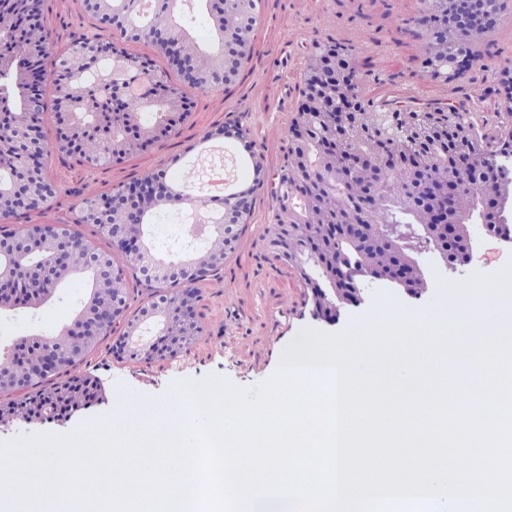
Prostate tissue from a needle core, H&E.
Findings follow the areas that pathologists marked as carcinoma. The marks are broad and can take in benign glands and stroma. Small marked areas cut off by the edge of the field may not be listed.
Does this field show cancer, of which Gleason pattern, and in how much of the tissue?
Yes: adenocarcinoma of the prostate, Gleason pattern 4.
Pattern 4 in about 85% of the tissue.
Cribriform glands are present.